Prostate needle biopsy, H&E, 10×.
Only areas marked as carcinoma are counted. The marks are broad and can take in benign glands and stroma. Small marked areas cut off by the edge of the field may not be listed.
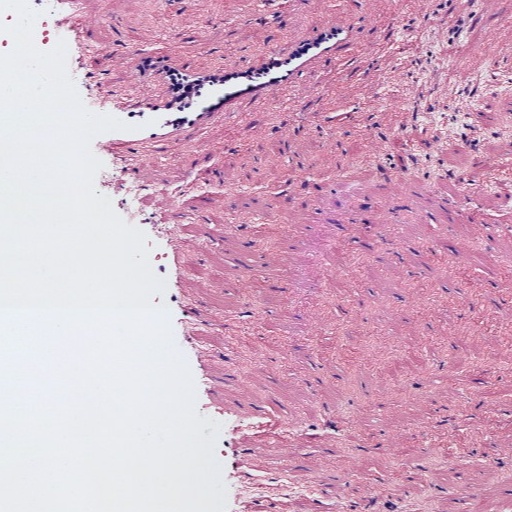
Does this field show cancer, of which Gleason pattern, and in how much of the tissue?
No carcinoma. Benign prostate.